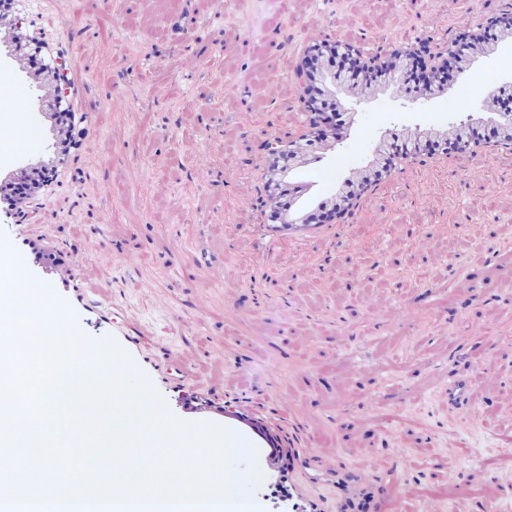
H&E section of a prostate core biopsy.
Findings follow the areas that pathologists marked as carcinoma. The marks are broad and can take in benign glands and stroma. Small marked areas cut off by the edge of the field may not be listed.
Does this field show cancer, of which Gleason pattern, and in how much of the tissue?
No carcinoma. Benign prostate.